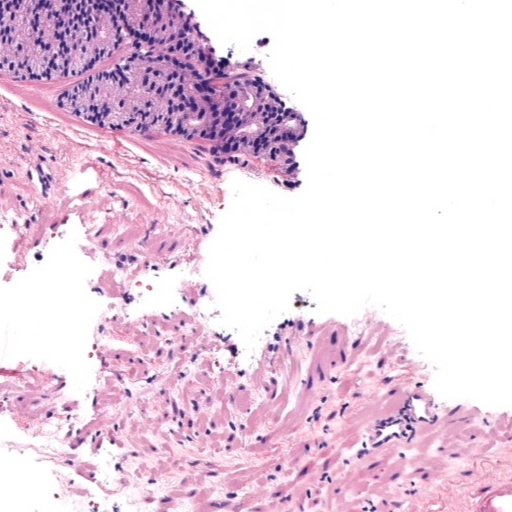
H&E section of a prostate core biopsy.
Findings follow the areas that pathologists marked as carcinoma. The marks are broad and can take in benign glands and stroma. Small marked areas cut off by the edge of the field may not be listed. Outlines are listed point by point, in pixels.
Adenocarcinoma of the prostate, Gleason pattern 4 in about 20% of the tissue.
Pattern 4:
(0, 0) (0, 80) (44, 94) (70, 88) (59, 109) (107, 135) (213, 158) (208, 149) (259, 155) (303, 134) (297, 113) (261, 83) (221, 75) (171, 0)